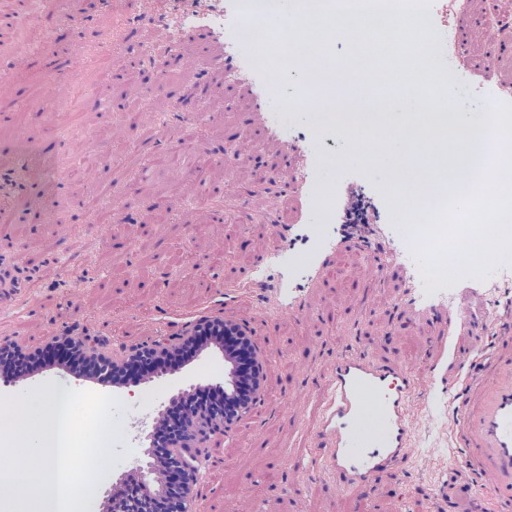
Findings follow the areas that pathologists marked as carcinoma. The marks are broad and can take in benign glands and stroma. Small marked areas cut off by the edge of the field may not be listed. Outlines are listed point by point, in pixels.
Prostate tissue from a needle core, H&E.
Benign prostatic tissue; no carcinoma.